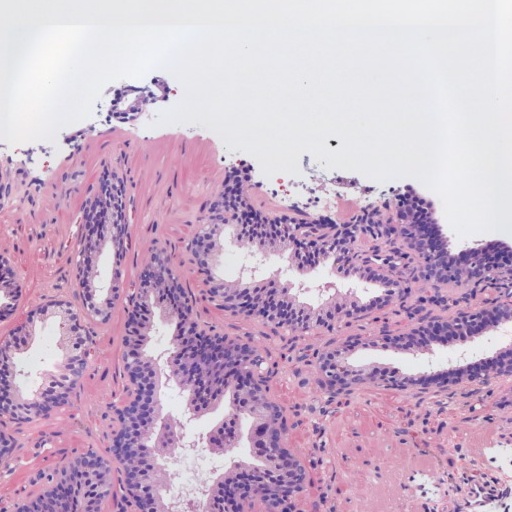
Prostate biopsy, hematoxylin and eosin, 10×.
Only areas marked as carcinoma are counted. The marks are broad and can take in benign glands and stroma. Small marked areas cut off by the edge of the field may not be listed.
Benign prostatic tissue; no carcinoma.